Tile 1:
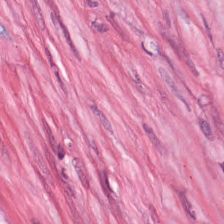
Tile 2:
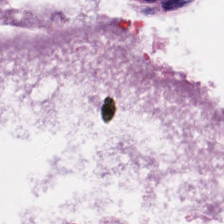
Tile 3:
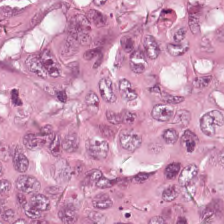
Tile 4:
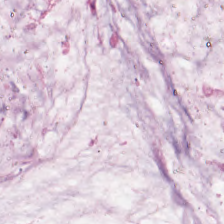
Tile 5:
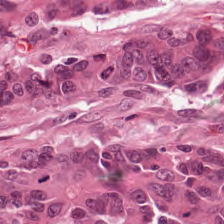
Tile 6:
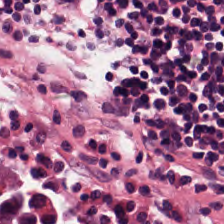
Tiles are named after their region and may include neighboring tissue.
Gastric cancer specimens, H&E, small tiles scanned at 20×.
Tile 1: muscle.
Tile 2: mucus.
Tile 3: tumor epithelium.
Tile 4: mucus.
Tile 5: tumor epithelium.
Tile 6: lymphocyte aggregate.